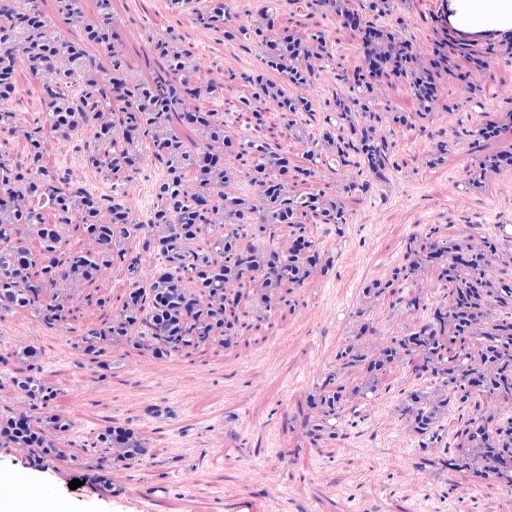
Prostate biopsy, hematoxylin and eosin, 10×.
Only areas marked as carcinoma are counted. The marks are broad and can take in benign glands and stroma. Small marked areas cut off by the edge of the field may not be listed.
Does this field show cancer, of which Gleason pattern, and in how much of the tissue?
Yes: prostatic adenocarcinoma, Gleason pattern 5.
Pattern 5 in about 70% of the tissue.